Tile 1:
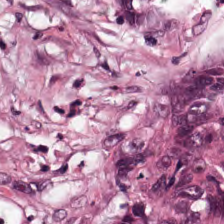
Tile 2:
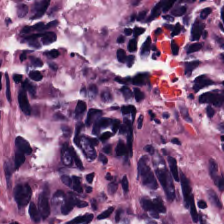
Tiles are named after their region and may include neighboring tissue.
Tiles from H&E slides of gastric cancer.
Tile 1: tumor epithelium.
Tile 2: tumor epithelium.